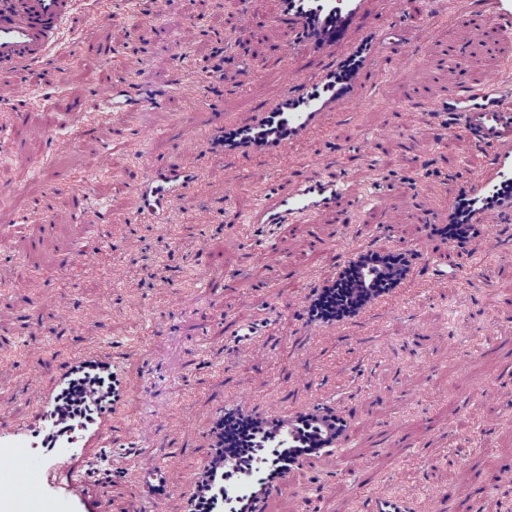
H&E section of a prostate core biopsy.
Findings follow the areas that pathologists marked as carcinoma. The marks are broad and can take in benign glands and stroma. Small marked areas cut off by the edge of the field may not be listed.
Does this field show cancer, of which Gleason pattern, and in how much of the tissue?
No carcinoma. Benign prostate.